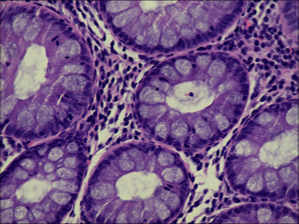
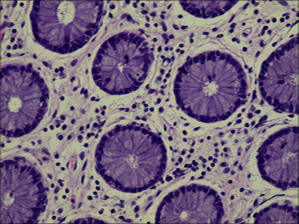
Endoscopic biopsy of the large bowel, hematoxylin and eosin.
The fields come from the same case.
Findings: benign colorectal glands without dysplasia.